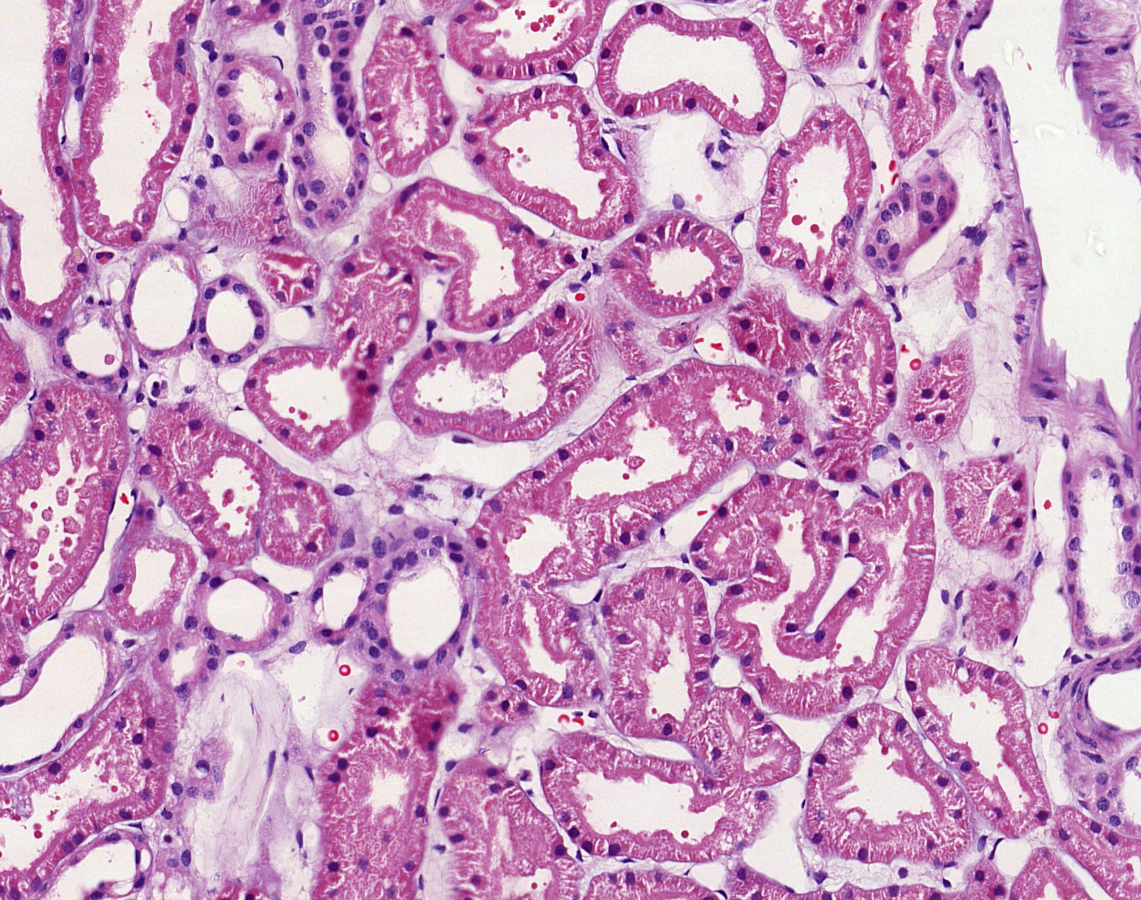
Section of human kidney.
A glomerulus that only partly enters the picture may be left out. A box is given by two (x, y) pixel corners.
This field holds no glomerulus.